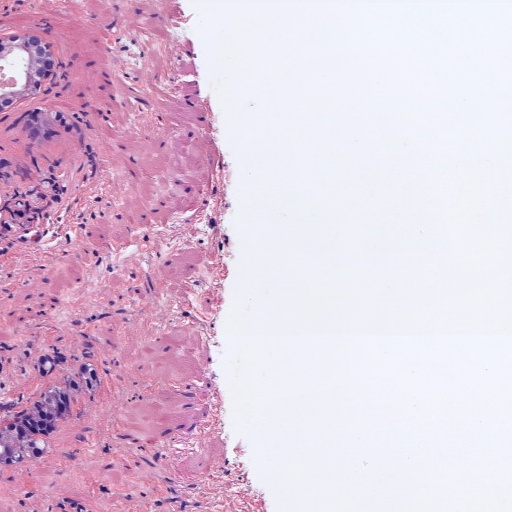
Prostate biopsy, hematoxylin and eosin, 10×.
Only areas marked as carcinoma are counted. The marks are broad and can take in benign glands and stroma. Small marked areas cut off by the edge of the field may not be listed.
Adenocarcinoma of the prostate, Gleason pattern 3 in about 10% of the tissue.